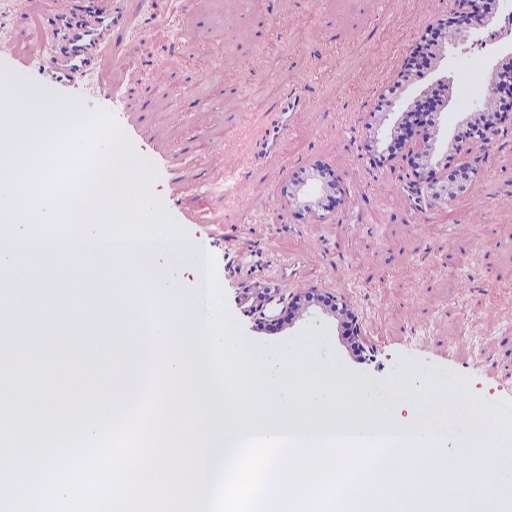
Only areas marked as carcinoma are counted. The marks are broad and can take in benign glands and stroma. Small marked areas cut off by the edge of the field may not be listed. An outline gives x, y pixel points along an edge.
H&E section of a prostate core biopsy.
No carcinoma. Benign prostate.